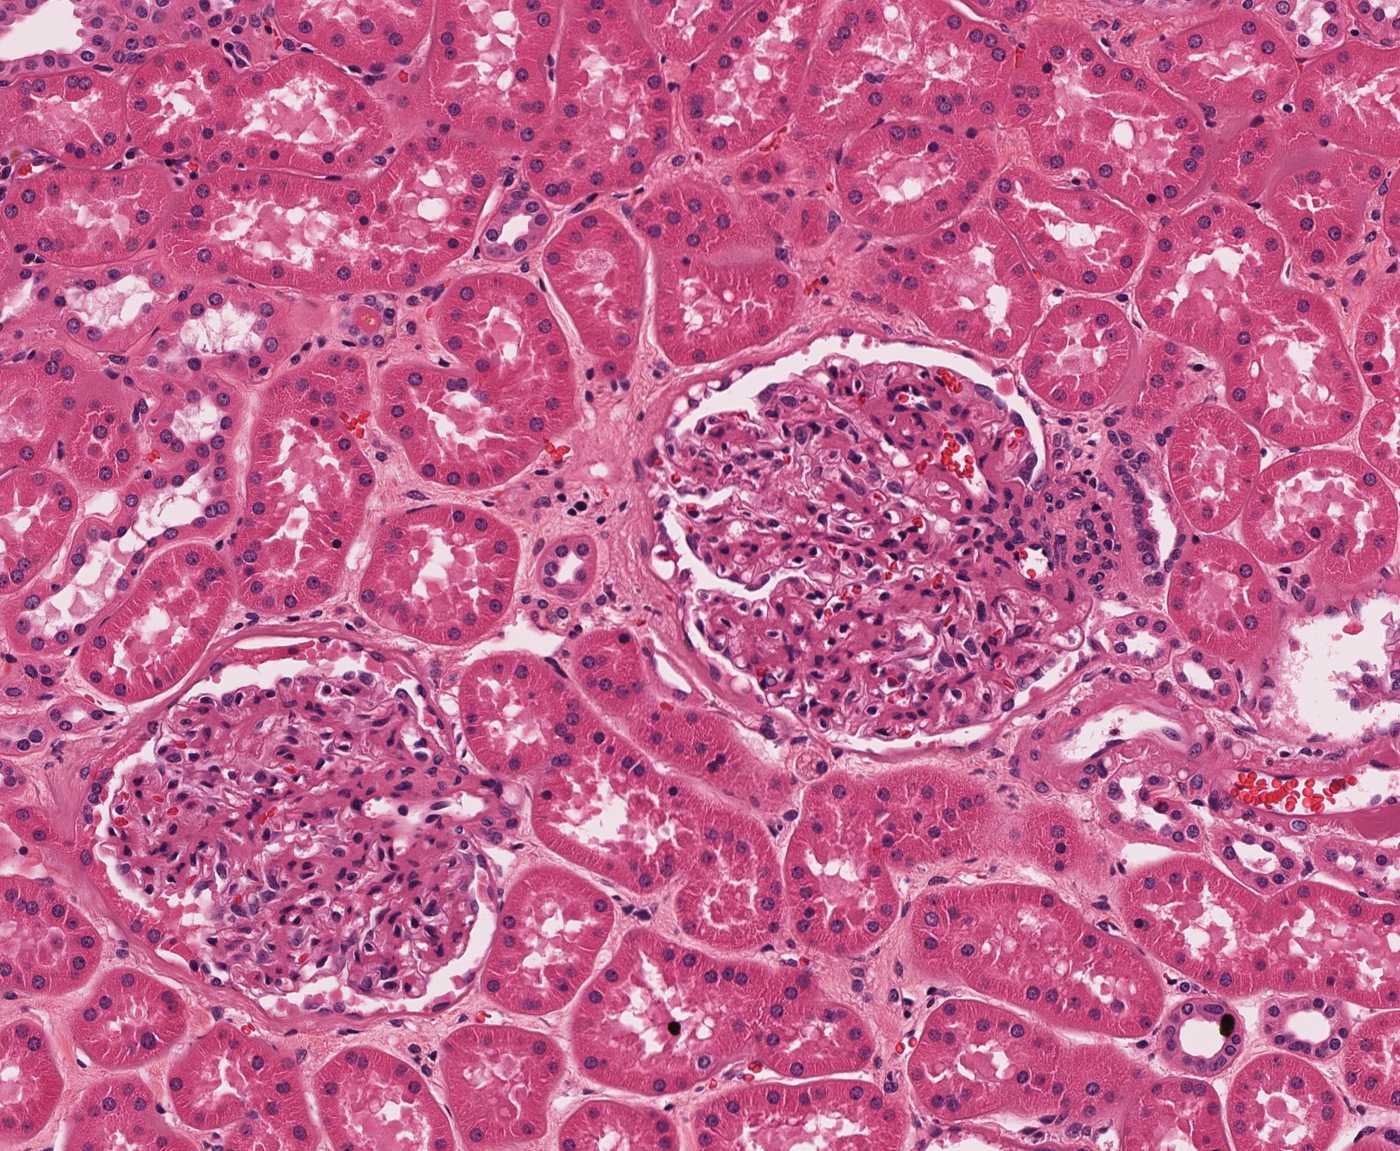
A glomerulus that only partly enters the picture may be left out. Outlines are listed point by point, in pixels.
Kidney tissue, H&E stain.
Non-sclerosed glomerulus: 134,719 99,767 84,825 127,925 194,996 260,1024 434,1021 480,987 518,919 541,817 529,769 413,652 354,632 290,634 217,657
Non-sclerosed glomerulus: 1156,447 956,335 863,321 752,346 660,410 635,523 725,723 829,770 941,762 1047,726 1137,650 1192,553
2 glomeruli, none sclerotic.